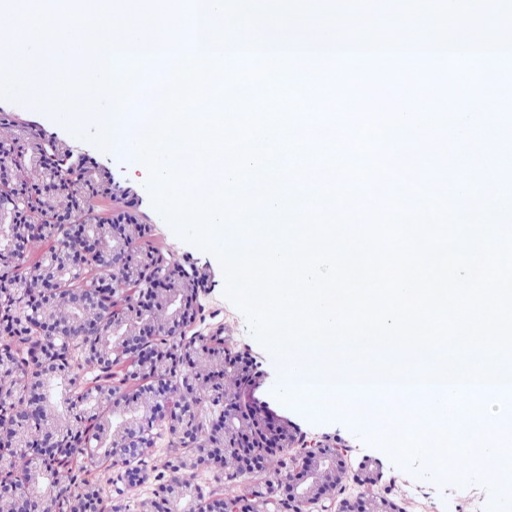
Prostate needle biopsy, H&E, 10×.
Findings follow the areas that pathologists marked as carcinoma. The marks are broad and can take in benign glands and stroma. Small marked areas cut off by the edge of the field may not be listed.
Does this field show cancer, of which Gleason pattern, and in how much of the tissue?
Yes: adenocarcinoma, Gleason pattern 4.
Pattern 4 in nearly all of the tissue.